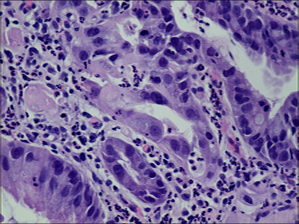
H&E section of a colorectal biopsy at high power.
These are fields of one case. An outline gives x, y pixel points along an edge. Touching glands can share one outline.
Tumor epithelium in the picture above:
0,132 0,186 17,201 43,211 51,223 103,223 96,192 60,154
52,0 55,42 104,120 140,132 211,186 225,165 190,89 191,75 207,69 258,159 298,175 298,19 262,13 253,0
103,142 103,158 118,182 144,202 159,204 170,199 159,176 136,148 114,137
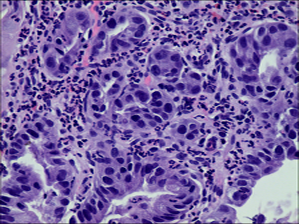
Tumor epithelium in the picture above:
178,48 165,43 94,74 83,102 95,166 75,212 65,210 77,170 57,146 59,118 53,110 34,114 0,162 0,223 168,223 190,209 201,186 186,167 158,150 141,157 129,145 161,125 160,144 183,151 203,126 179,116 182,98 198,93 203,78
144,8 121,2 100,25 100,30 89,37 88,30 94,23 92,13 83,5 68,7 48,34 47,50 40,57 41,70 50,76 63,76 78,52 86,47 93,55 102,57 132,49 146,25 139,13
298,21 284,18 251,29 233,42 220,43 216,52 228,63 227,71 246,83 242,99 249,108 252,139 239,176 225,184 211,223 234,223 235,210 229,205 243,204 255,182 277,170 284,158 298,158
The findings are those of colorectal adenocarcinoma.